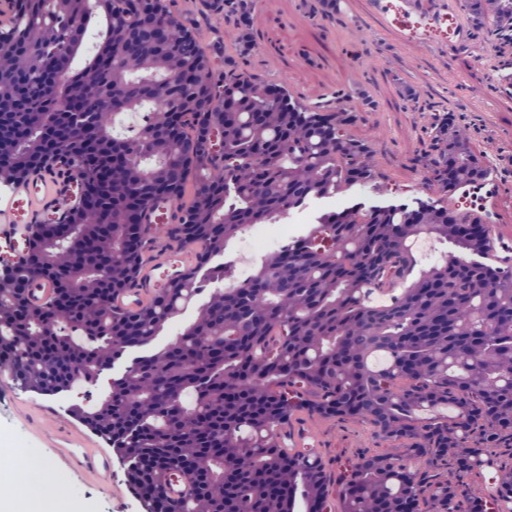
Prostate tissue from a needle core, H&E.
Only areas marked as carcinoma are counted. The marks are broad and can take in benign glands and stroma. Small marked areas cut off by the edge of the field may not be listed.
Adenocarcinoma, Gleason pattern 4 in about 80% and pattern 5 in under 5% of the tissue.
There is a cribriform component.